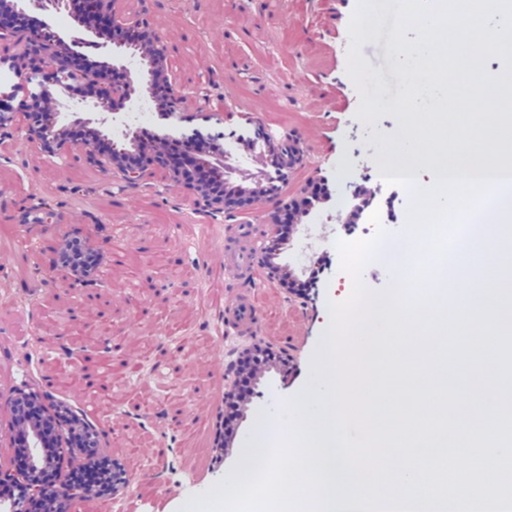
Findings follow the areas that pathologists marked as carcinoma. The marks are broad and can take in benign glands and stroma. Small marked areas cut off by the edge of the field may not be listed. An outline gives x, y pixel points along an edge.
Prostate tissue from a needle core, H&E.
No carcinoma. Benign prostate.